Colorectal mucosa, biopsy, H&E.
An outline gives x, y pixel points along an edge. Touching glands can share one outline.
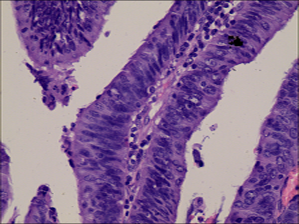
Diagnosis: high-grade dysplasia (intraepithelial neoplasia).
Glands:
0,142 0,214 1,214 12,200 12,188 7,169 8,156 4,151 4,145
11,0 16,32 33,61 28,66 42,85 44,103 50,108 57,101 66,104 77,87 72,63 92,47 115,0
47,186 39,187 24,223 58,223 56,211 50,204 51,192
298,0 175,0 63,129 82,223 174,223 186,141 229,69 253,60
298,59 261,126 256,163 225,223 298,223